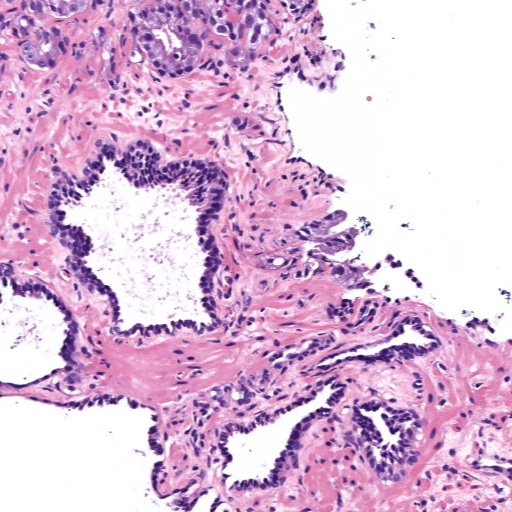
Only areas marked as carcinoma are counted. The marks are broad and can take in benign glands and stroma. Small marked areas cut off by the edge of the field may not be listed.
Prostate biopsy, hematoxylin and eosin, 10×.
Adenocarcinoma, Gleason pattern 4 in under 5% of the tissue.